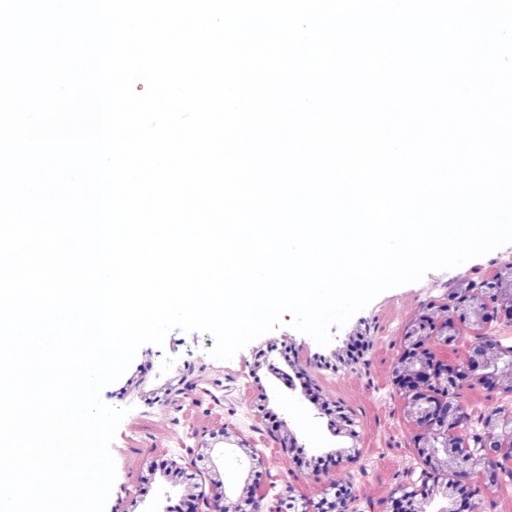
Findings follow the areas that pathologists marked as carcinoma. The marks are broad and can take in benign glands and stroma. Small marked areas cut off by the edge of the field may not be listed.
Prostate tissue from a needle core, H&E.
Adenocarcinoma of the prostate, Gleason pattern 4 in about 25% and pattern 3 in about 10% of the tissue.
Cribriform pattern: absent.